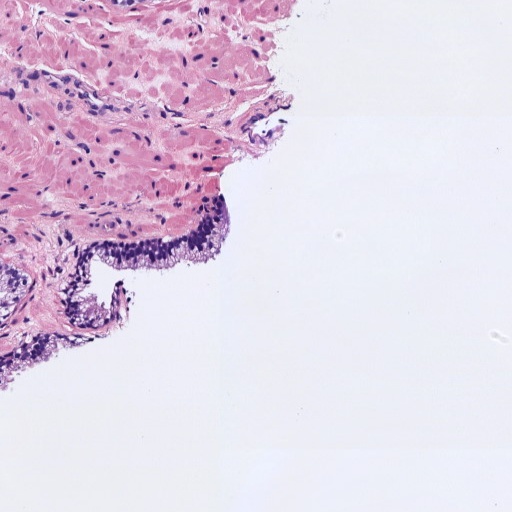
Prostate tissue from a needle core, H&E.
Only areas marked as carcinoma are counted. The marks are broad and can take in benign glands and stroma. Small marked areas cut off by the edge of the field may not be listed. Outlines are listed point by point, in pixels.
No carcinoma. Benign prostate.